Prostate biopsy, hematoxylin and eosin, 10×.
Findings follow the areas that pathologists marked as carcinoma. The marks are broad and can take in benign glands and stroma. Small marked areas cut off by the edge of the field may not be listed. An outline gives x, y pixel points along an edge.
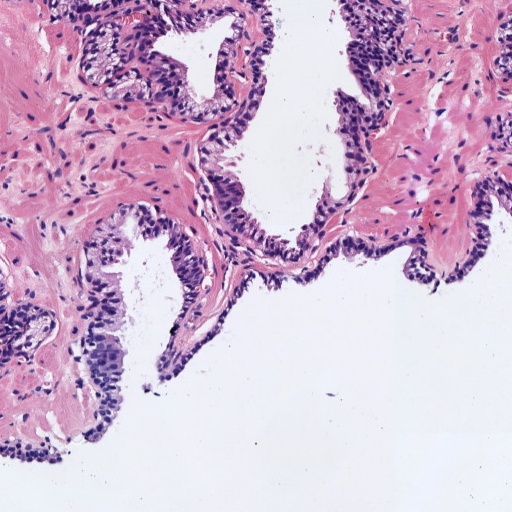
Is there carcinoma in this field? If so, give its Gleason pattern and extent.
Benign prostatic tissue; no carcinoma.